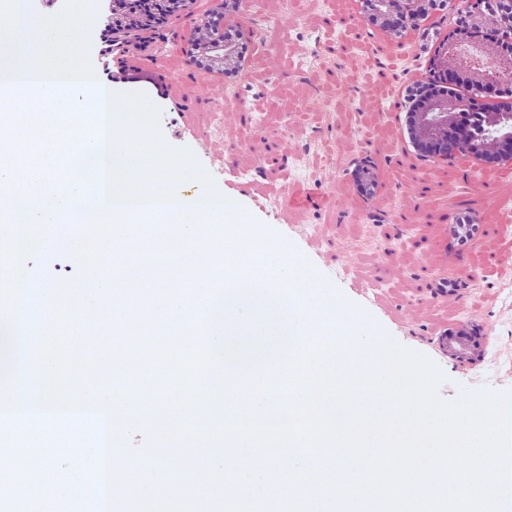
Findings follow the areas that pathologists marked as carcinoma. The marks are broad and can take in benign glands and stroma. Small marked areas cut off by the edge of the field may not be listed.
Prostate biopsy, hematoxylin and eosin, 10×.
Diagnosis: prostatic adenocarcinoma
Gleason pattern 3: about 25% of the tissue